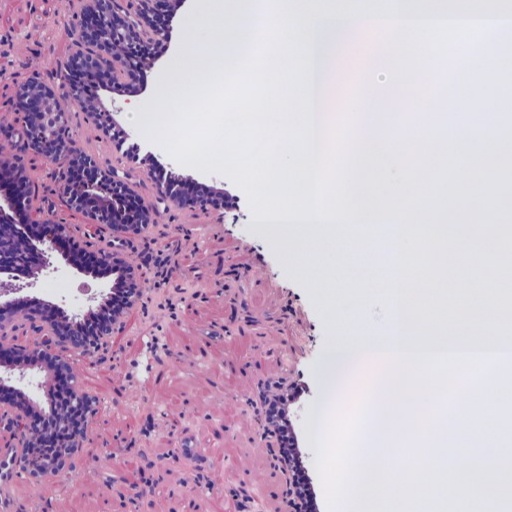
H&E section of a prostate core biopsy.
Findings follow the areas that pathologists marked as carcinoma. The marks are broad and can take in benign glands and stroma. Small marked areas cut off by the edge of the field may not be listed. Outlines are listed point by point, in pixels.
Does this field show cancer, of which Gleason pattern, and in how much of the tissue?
Benign prostatic tissue; no carcinoma.